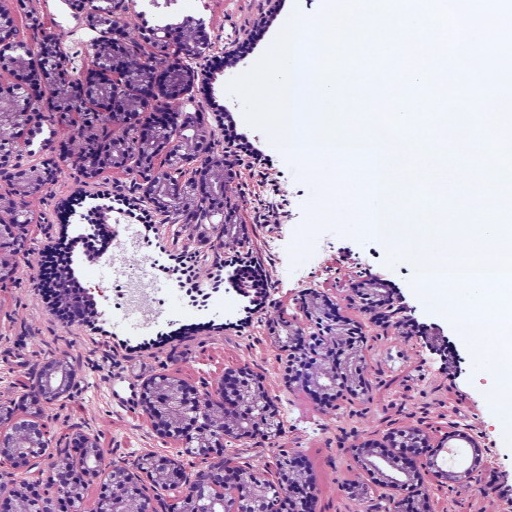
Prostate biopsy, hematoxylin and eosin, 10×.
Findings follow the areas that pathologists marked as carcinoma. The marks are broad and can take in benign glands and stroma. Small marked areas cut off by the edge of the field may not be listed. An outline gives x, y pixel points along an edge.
Prostatic adenocarcinoma, Gleason pattern 4 in about 5% of the tissue.
No cribriform glands.
Pattern 4:
24,40 0,55 0,345 26,279 30,258 26,228 59,193 64,179 44,92 41,48